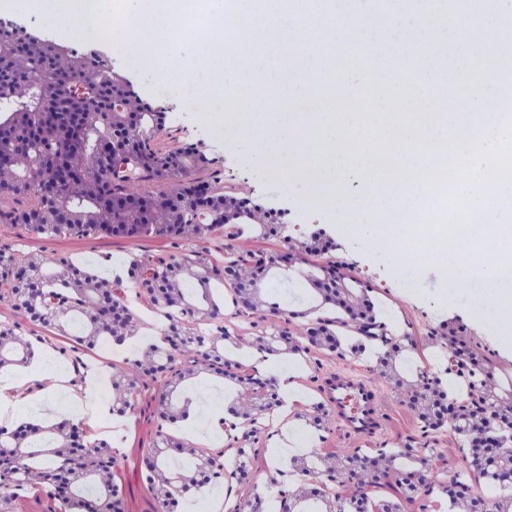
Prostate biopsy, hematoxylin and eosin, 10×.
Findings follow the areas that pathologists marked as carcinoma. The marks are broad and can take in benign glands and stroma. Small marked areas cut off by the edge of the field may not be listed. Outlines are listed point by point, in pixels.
Diagnosis: adenocarcinoma
Gleason pattern 4: nearly all of the tissue
Pattern 4:
0,18 0,511 207,488 215,511 511,511 510,367 346,251 269,223 44,235 197,227 249,191 109,62